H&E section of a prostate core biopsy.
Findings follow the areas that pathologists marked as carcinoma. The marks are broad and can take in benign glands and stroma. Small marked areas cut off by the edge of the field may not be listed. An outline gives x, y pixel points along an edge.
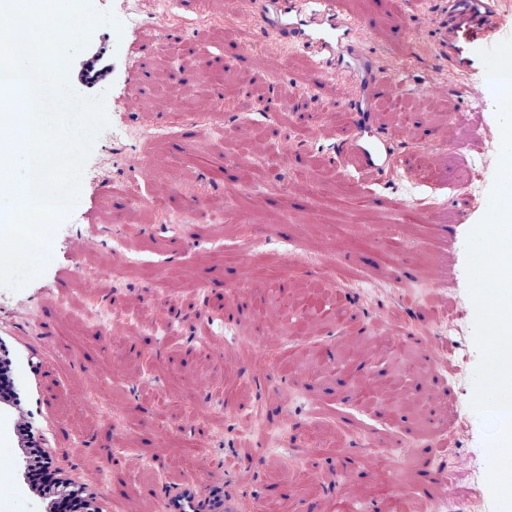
No carcinoma. Benign prostate.